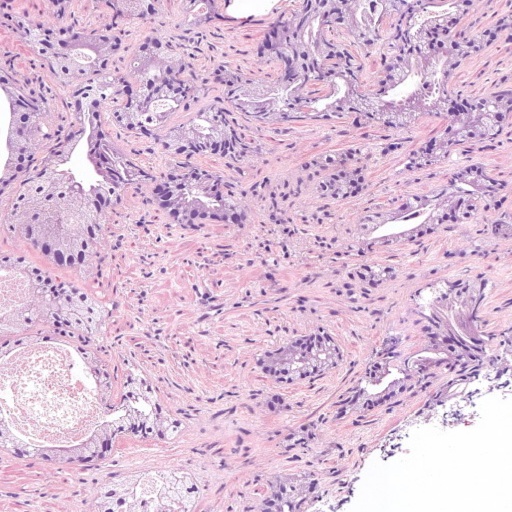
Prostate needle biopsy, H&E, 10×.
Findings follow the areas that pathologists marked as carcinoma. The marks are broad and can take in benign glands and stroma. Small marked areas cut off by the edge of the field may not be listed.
Diagnosis: adenocarcinoma of the prostate
Gleason pattern 4: about 50% of the tissue
Gleason pattern 3: about 15% of the tissue
No cribriform glands.